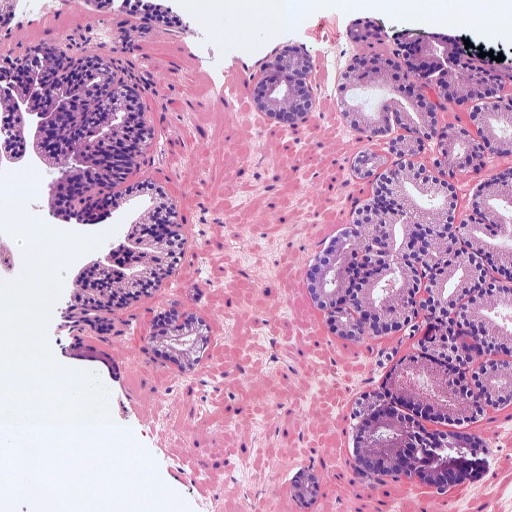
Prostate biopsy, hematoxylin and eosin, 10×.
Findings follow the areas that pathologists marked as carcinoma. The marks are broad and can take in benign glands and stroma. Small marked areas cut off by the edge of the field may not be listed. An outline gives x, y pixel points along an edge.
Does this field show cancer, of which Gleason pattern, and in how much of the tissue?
Yes: adenocarcinoma of the prostate, Gleason pattern 3.
Pattern 3 in about 45% of the tissue.
Pattern 3:
(264, 53) (238, 86) (247, 114) (288, 139) (351, 136) (297, 297) (346, 366) (354, 487) (370, 511) (511, 511) (511, 53) (386, 22)